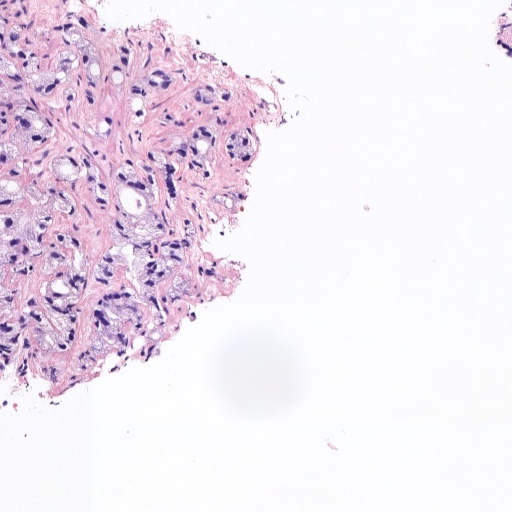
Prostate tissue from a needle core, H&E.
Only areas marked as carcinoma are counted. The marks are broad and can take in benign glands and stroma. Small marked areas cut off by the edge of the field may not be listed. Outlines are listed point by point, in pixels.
Prostatic adenocarcinoma, Gleason pattern 5 in under 5% and pattern 4 in under 5% of the tissue.
Pattern 5:
44,216 26,221 21,220 18,214 0,216 0,362 15,361 22,348 24,336 3,281 6,273 13,268 42,259 42,242 55,221 53,223 50,218
Pattern 4:
42,108 30,106 15,116 4,137 0,138 0,175 14,166 22,154 50,137 51,120